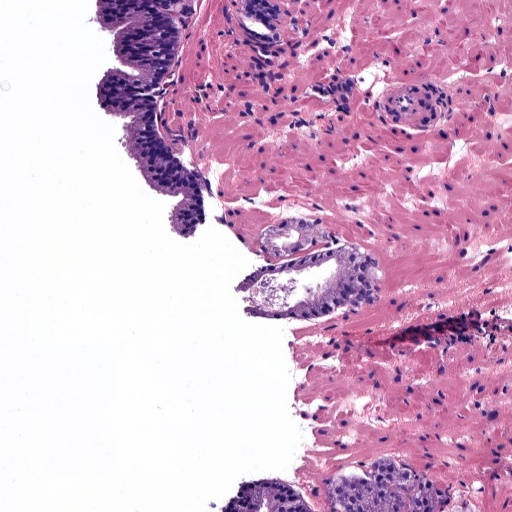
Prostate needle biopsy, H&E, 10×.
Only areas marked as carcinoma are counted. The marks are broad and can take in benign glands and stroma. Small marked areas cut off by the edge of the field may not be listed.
Adenocarcinoma, Gleason pattern 4 in under 5% of the tissue.